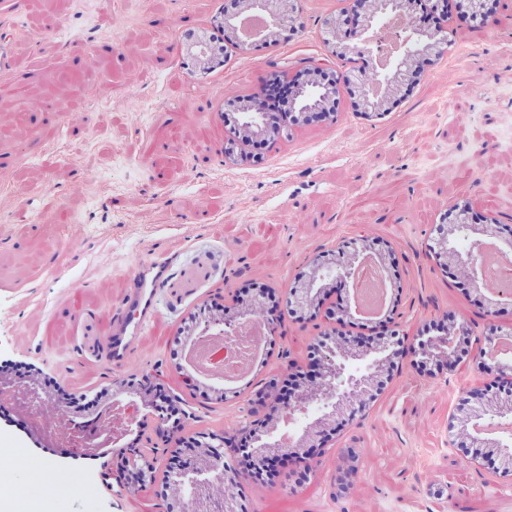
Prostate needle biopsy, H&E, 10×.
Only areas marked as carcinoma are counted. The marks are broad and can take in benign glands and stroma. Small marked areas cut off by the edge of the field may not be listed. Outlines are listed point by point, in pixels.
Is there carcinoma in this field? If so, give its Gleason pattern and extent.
Yes: prostatic adenocarcinoma, Gleason pattern 3.
Pattern 3 in about 40% of the tissue.
Pattern 3:
511,219 471,206 429,217 427,256 443,288 472,302 469,317 437,312 403,326 399,254 389,236 375,234 312,261 287,292 255,282 238,302 215,297 188,312 173,337 170,366 178,375 171,381 68,391 27,362 0,364 0,423 46,454 77,461 131,451 148,416 170,454 160,476 164,511 259,511 241,477 279,484 282,468 314,459 360,423 409,364 441,381 473,347 485,384 446,408 439,440 449,459 503,483 511,477
174,67 184,83 203,88 247,60 319,39 321,54 310,66 264,74 218,104 224,158 259,166 290,140 336,119 344,95 362,119 404,104 435,71 457,31 477,31 493,21 498,0 356,0 316,16 303,0 222,0 208,19 190,21 174,35